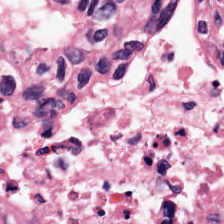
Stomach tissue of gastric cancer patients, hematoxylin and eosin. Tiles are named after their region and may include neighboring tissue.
Region of debris.
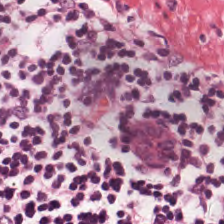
Region of lymphocyte aggregate.
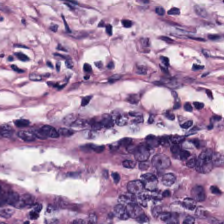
Region of tumor epithelium.
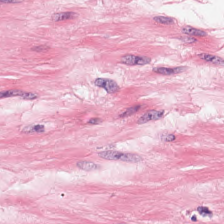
Region of muscle.